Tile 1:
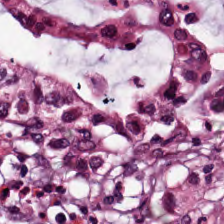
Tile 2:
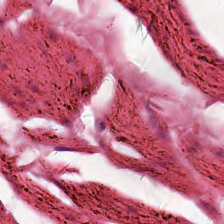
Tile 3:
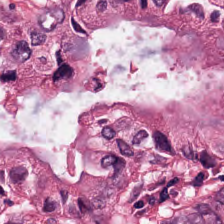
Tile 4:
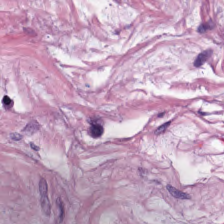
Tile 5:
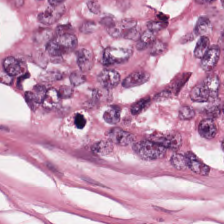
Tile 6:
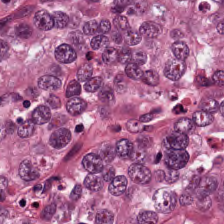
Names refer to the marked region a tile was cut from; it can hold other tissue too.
Tiles from H&E slides of gastric cancer.
Tile 1: tumor epithelium.
Tile 2: smooth muscle.
Tile 3: tumor epithelium.
Tile 4: stroma.
Tile 5: tumor epithelium.
Tile 6: tumor epithelium.